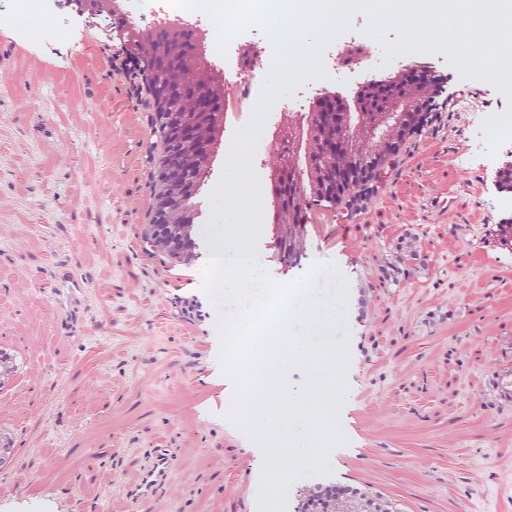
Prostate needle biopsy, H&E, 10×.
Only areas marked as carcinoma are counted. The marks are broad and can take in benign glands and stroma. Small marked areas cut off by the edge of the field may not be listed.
Adenocarcinoma of the prostate, Gleason pattern 4 in under 5% and pattern 3 in under 5% of the tissue.